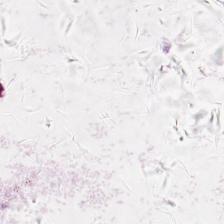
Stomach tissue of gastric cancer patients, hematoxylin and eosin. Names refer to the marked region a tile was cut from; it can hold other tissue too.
Region of mucus.
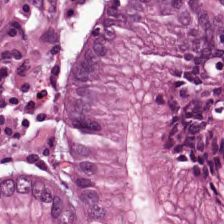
Region of normal mucosa.
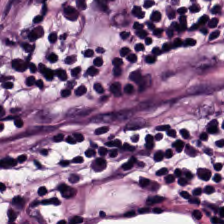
Region of lymphocyte aggregate.
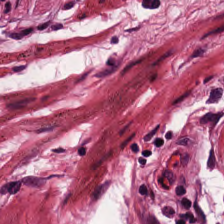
Region of muscle.